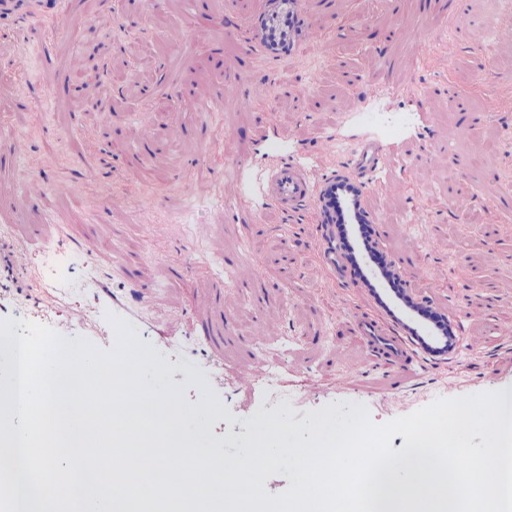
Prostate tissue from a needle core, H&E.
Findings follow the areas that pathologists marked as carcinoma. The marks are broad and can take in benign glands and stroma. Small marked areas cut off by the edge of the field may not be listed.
No carcinoma. Benign prostate.